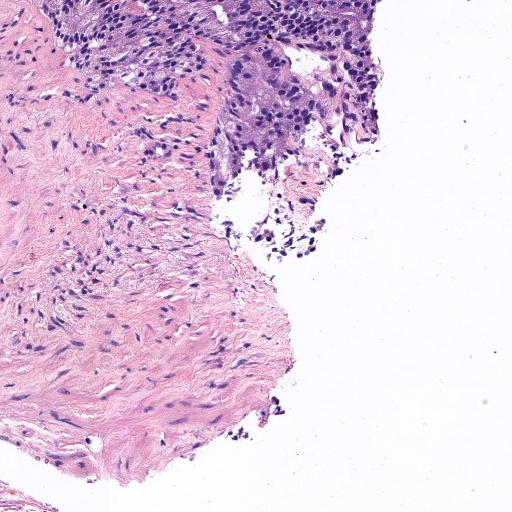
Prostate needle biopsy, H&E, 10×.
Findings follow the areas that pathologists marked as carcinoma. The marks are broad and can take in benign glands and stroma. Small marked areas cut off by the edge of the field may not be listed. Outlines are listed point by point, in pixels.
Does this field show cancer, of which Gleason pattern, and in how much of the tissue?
Yes: adenocarcinoma of the prostate, Gleason pattern 4.
Pattern 4 in about 20% of the tissue.
There is a cribriform component.
Pattern 4:
29,0 67,47 145,80 184,54 189,28 201,18 236,66 216,121 216,172 277,148 313,105 351,144 368,141 377,0